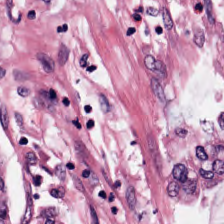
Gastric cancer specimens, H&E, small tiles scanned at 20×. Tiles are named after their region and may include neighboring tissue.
Stroma.
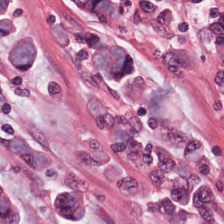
Tumor epithelium.
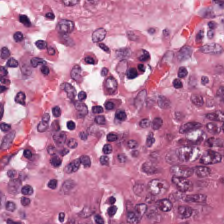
Tumor epithelium.
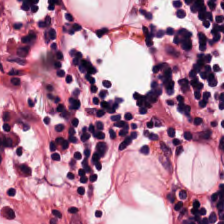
Lymphocyte aggregate.
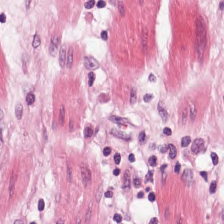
Muscle.
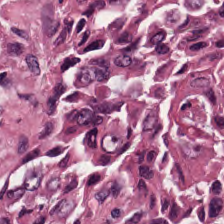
Tumor epithelium.